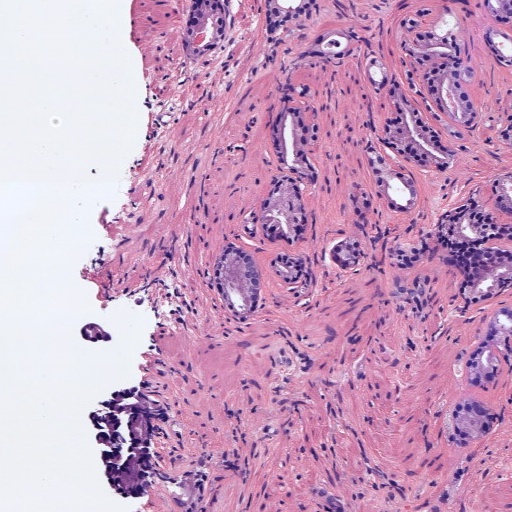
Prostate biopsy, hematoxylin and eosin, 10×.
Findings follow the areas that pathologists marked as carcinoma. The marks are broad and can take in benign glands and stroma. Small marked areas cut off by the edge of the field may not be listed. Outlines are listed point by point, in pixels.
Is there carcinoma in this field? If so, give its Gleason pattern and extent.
Yes: adenocarcinoma, Gleason patterns 3 and 4.
Pattern 3 in about 45% and pattern 4 in under 5% of the tissue.
Pattern 3:
(511, 0) (439, 0) (380, 46) (343, 29) (312, 43) (251, 194) (200, 255) (208, 316) (242, 351) (332, 319) (477, 317) (434, 424) (463, 465) (511, 447)
Pattern 4:
(268, 49) (282, 54) (301, 49) (332, 0) (254, 0) (259, 27)